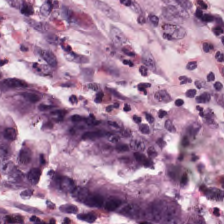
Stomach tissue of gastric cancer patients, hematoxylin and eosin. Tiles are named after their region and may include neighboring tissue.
Tissue class: tumor epithelium.
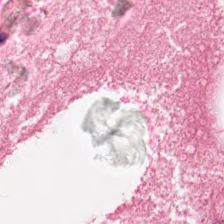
Tissue class: debris.
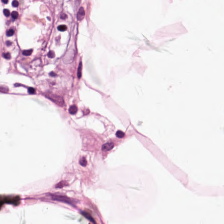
Tissue class: adipose tissue.
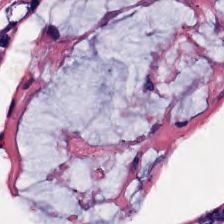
Tissue class: mucus.
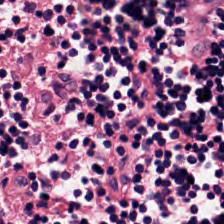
Tissue class: lymphocyte aggregate.
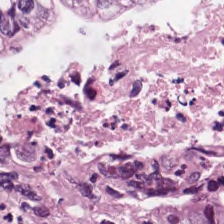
Tissue class: debris.